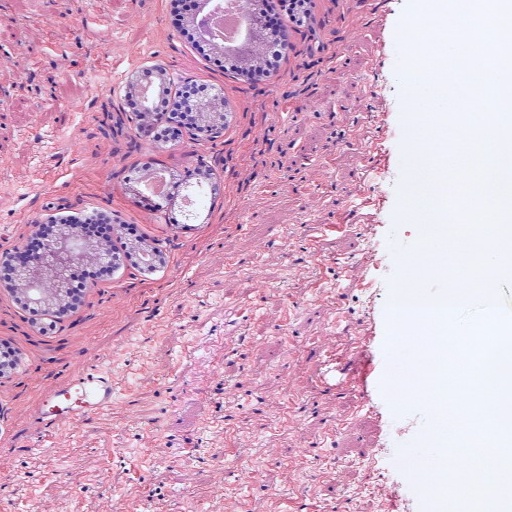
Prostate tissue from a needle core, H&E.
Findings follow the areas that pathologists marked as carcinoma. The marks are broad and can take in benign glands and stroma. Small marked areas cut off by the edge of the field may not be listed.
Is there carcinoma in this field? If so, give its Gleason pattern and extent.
Yes: adenocarcinoma, Gleason pattern 3.
Pattern 3 in about 25% of the tissue.